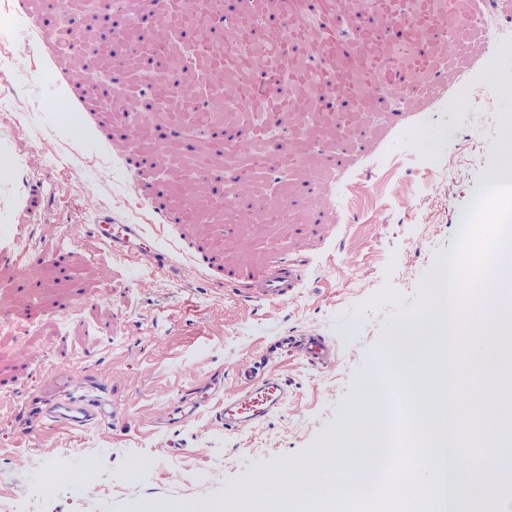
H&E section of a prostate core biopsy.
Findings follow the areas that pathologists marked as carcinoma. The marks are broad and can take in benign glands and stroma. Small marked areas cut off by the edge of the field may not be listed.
No carcinoma. Benign prostate.